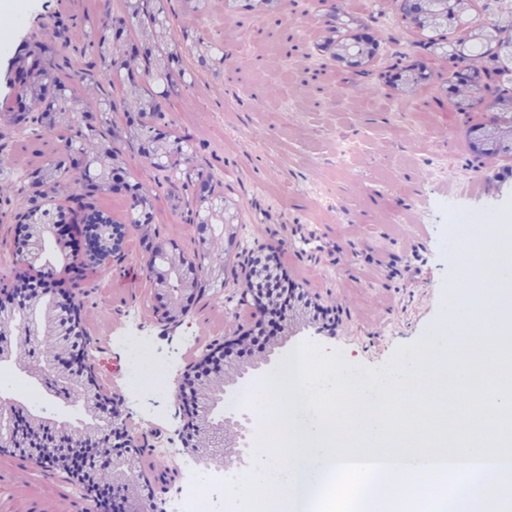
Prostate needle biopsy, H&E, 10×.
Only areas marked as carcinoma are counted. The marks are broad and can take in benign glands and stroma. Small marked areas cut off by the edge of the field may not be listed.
Adenocarcinoma of the prostate, Gleason pattern 4 in about 40% of the tissue.